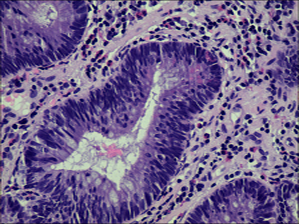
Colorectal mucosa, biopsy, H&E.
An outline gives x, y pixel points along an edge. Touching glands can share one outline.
The findings are those of low-grade intraepithelial neoplasia.
Epithelium:
0,0 1,75 27,64 45,66 76,49 87,21 83,0
216,56 145,43 110,85 45,110 43,142 25,154 25,186 45,197 31,208 0,198 0,223 121,223 146,211 178,166 189,120 218,91
185,222 298,223 298,183 284,181 270,191 257,181 238,180 217,190
289,48 284,52 277,52 278,66 273,72 273,76 291,86 298,84 298,50